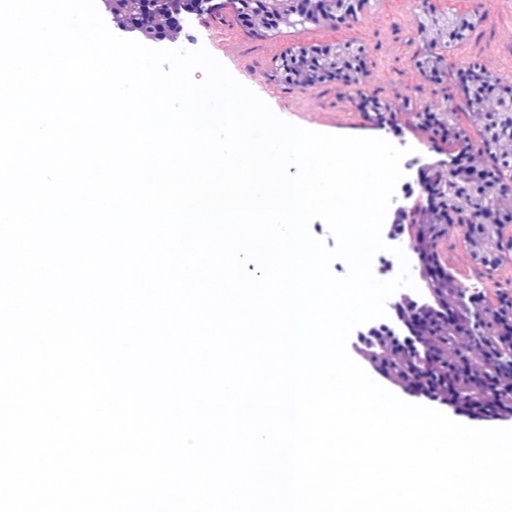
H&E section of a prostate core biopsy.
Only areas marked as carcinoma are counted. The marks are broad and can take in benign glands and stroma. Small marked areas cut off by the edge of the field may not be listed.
Adenocarcinoma of the prostate, Gleason pattern 4 in about 15% of the tissue.